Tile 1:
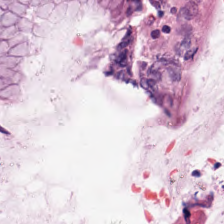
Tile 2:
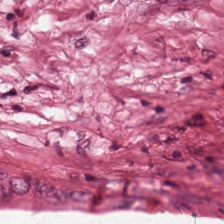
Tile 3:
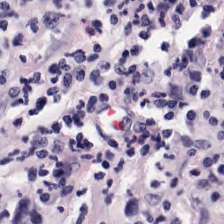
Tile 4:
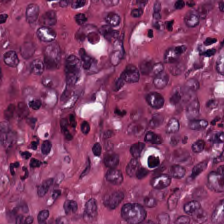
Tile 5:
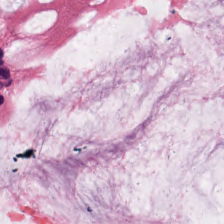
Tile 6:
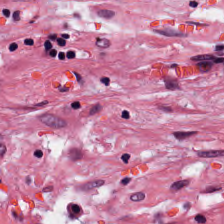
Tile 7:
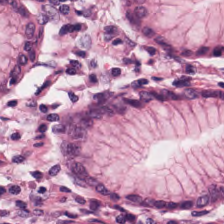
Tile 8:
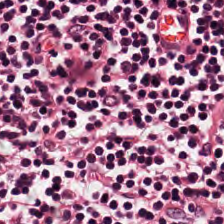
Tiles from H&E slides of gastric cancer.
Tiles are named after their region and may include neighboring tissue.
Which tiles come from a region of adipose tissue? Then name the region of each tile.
None of them.
Tile 1: mucin.
Tile 2: stroma.
Tile 3: lymphocyte aggregate.
Tile 4: tumor epithelium.
Tile 5: mucin.
Tile 6: stroma.
Tile 7: normal gastric mucosa.
Tile 8: lymphocyte aggregate.